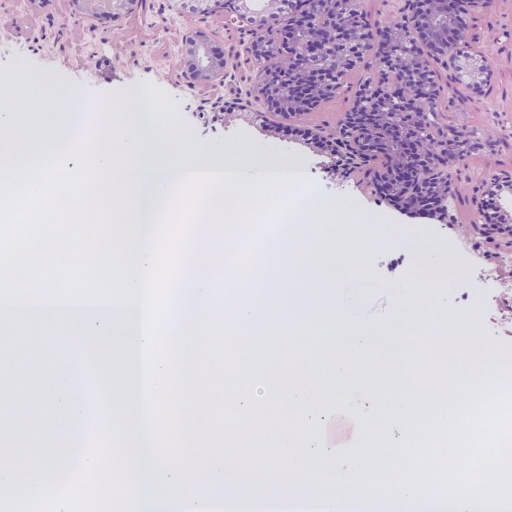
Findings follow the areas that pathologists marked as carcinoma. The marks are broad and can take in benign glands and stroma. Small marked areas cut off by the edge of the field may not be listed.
Prostate tissue from a needle core, H&E.
Diagnosis: adenocarcinoma of the prostate
Gleason pattern 4: about 55% of the tissue
Gleason pattern 3: about 15% of the tissue
No cribriform glands.